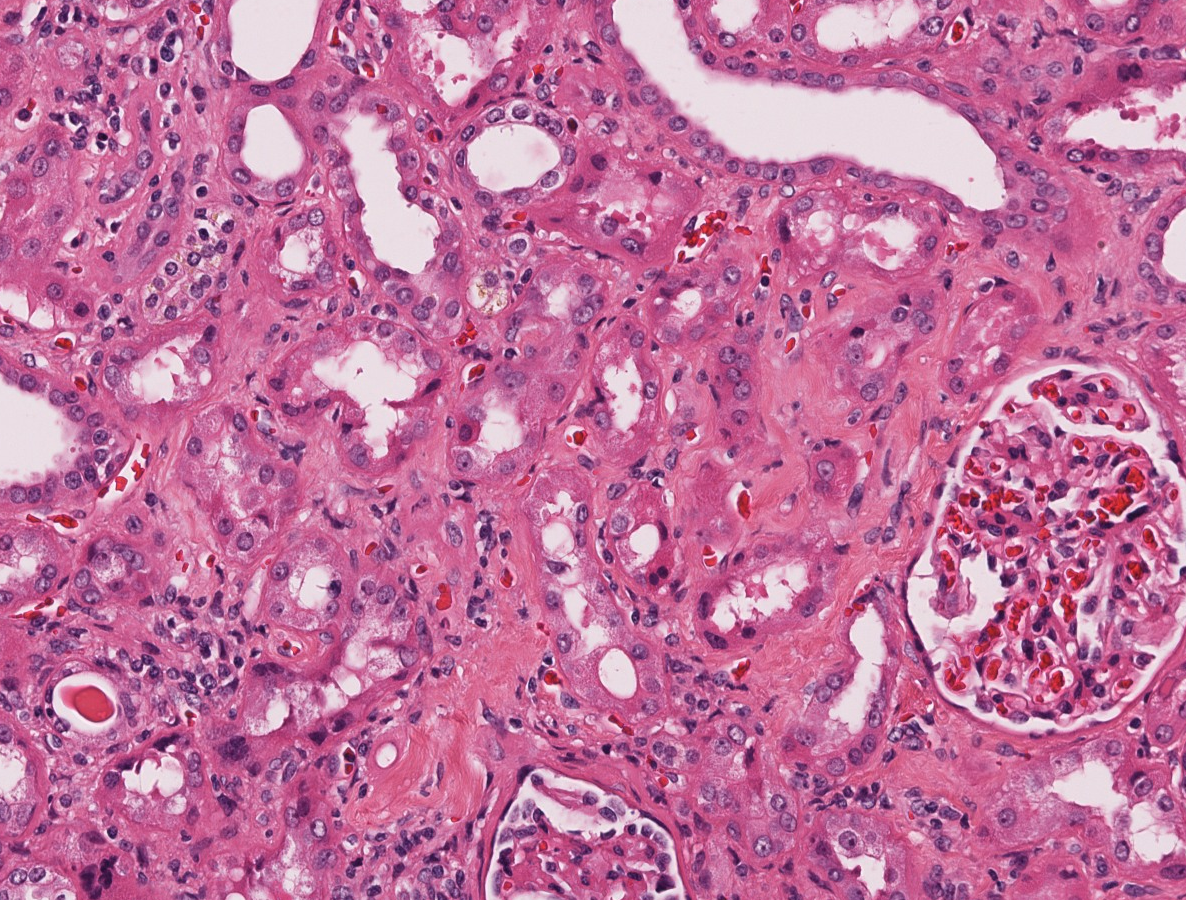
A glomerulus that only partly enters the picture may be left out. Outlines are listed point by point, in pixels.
Renal histology.
Normal glomerulus: 471,852 467,899 709,899 690,836 625,768 520,768 (cut by the edge)
Normal glomerulus: 1136,338 992,366 906,533 892,626 928,709 1014,753 1108,751 1185,668 1185,440 (cut by the edge)
2 glomeruli, none sclerosed.